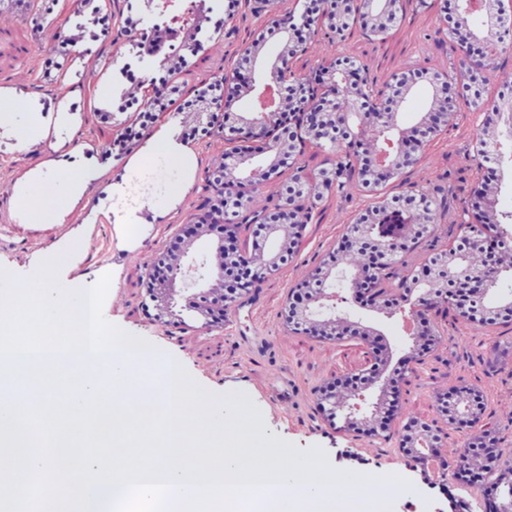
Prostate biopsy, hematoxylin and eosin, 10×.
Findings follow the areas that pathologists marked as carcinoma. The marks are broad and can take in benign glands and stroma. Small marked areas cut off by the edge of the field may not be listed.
Diagnosis: adenocarcinoma
Gleason pattern 3: about 60% of the tissue
Gleason pattern 4: under 5% of the tissue